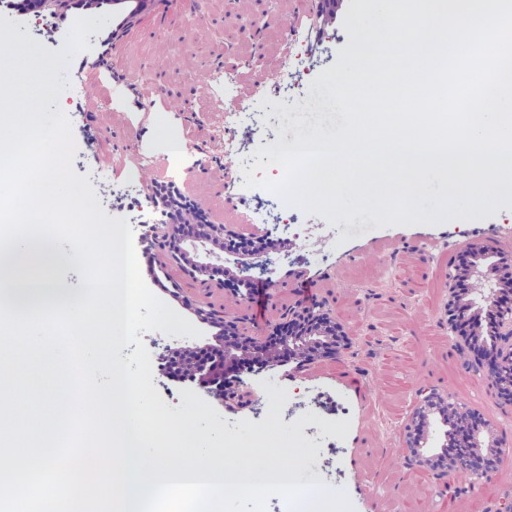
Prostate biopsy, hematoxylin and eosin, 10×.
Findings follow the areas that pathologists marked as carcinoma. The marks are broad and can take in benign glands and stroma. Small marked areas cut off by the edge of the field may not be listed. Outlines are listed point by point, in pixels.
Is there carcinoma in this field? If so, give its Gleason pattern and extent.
No carcinoma. Benign prostate.